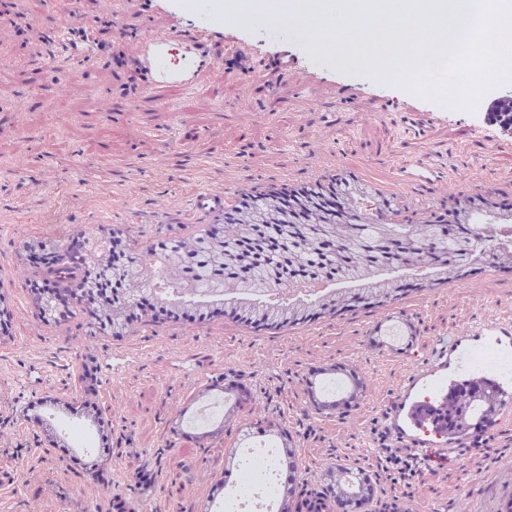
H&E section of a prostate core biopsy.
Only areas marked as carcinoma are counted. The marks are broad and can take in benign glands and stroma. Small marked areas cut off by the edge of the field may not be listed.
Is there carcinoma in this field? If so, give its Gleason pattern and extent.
Yes: adenocarcinoma, Gleason pattern 3.
Pattern 3 in about 35% of the tissue.